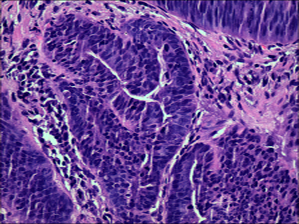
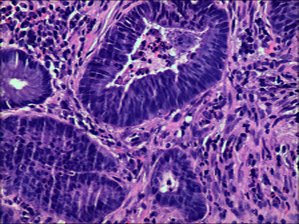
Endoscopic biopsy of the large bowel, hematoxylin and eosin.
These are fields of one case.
Impression: adenocarcinoma.